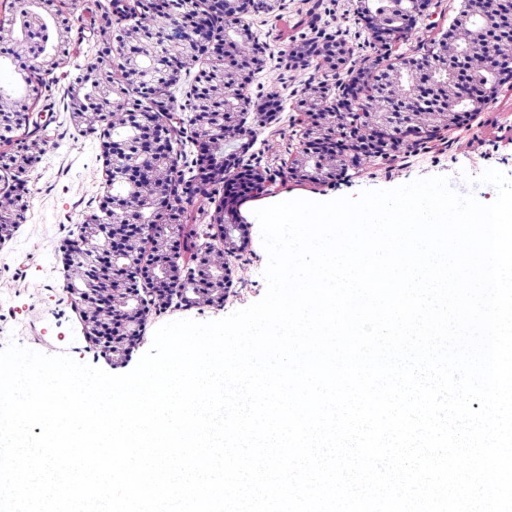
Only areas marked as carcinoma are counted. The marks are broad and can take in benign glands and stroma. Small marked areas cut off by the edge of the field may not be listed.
Prostate biopsy, hematoxylin and eosin, 10×.
Adenocarcinoma, Gleason pattern 4 in about 85% of the tissue.